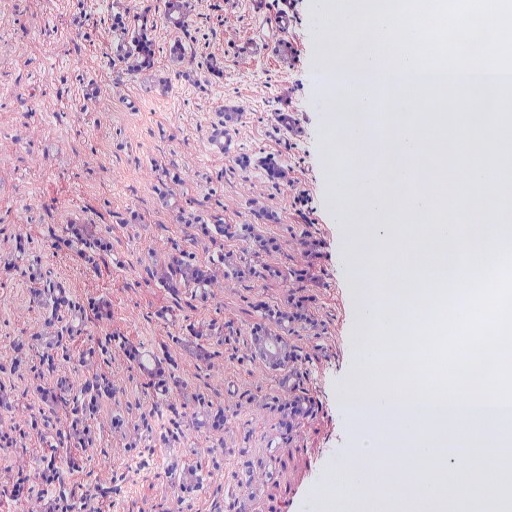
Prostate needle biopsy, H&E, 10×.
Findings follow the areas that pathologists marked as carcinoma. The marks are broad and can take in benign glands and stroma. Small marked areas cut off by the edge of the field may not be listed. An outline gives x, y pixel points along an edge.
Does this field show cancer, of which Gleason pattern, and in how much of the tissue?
Yes: adenocarcinoma, Gleason pattern 5.
Pattern 5 in nearly all of the tissue.
Pattern 5:
(0, 0) (0, 511) (257, 511) (305, 458) (324, 341) (269, 117) (280, 12)